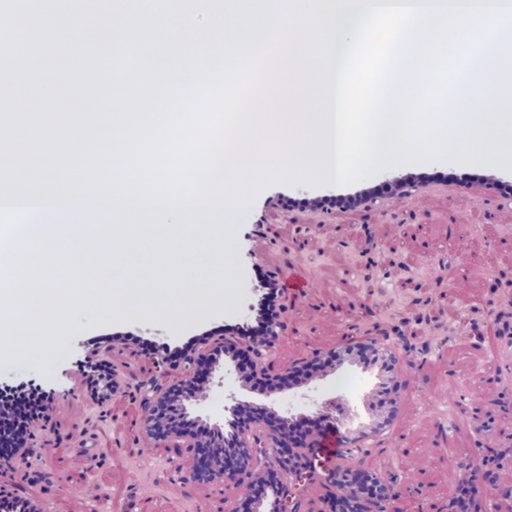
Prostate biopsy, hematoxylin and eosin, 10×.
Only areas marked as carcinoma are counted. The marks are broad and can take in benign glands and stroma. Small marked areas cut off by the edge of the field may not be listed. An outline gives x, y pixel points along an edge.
No carcinoma. Benign prostate.